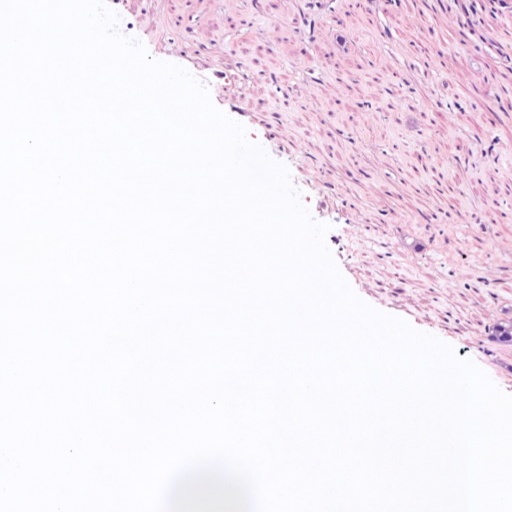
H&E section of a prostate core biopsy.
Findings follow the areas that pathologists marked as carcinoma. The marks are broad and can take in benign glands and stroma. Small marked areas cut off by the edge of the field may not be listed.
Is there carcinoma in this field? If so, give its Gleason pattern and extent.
Yes: adenocarcinoma of the prostate, Gleason pattern 5.
Pattern 5 in under 5% of the tissue.